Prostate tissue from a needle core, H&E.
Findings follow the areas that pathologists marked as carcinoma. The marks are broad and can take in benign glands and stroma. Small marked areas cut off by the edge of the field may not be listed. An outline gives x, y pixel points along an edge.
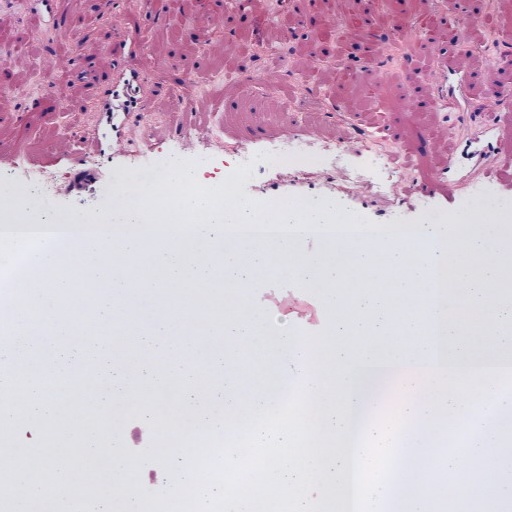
No carcinoma. Benign prostate.